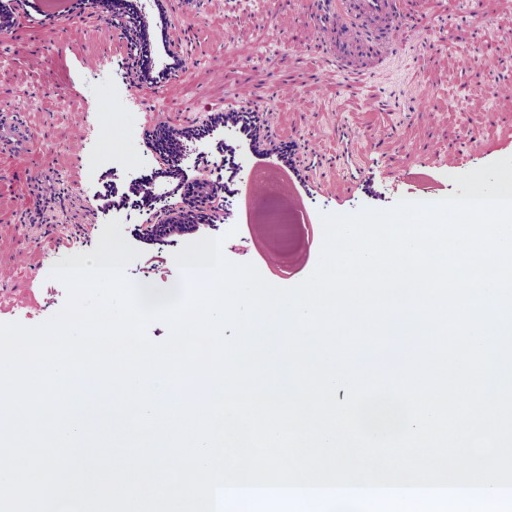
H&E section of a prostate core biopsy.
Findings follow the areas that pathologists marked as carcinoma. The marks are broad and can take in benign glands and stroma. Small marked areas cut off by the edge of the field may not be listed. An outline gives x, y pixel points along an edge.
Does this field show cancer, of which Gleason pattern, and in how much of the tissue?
Benign prostatic tissue; no carcinoma.